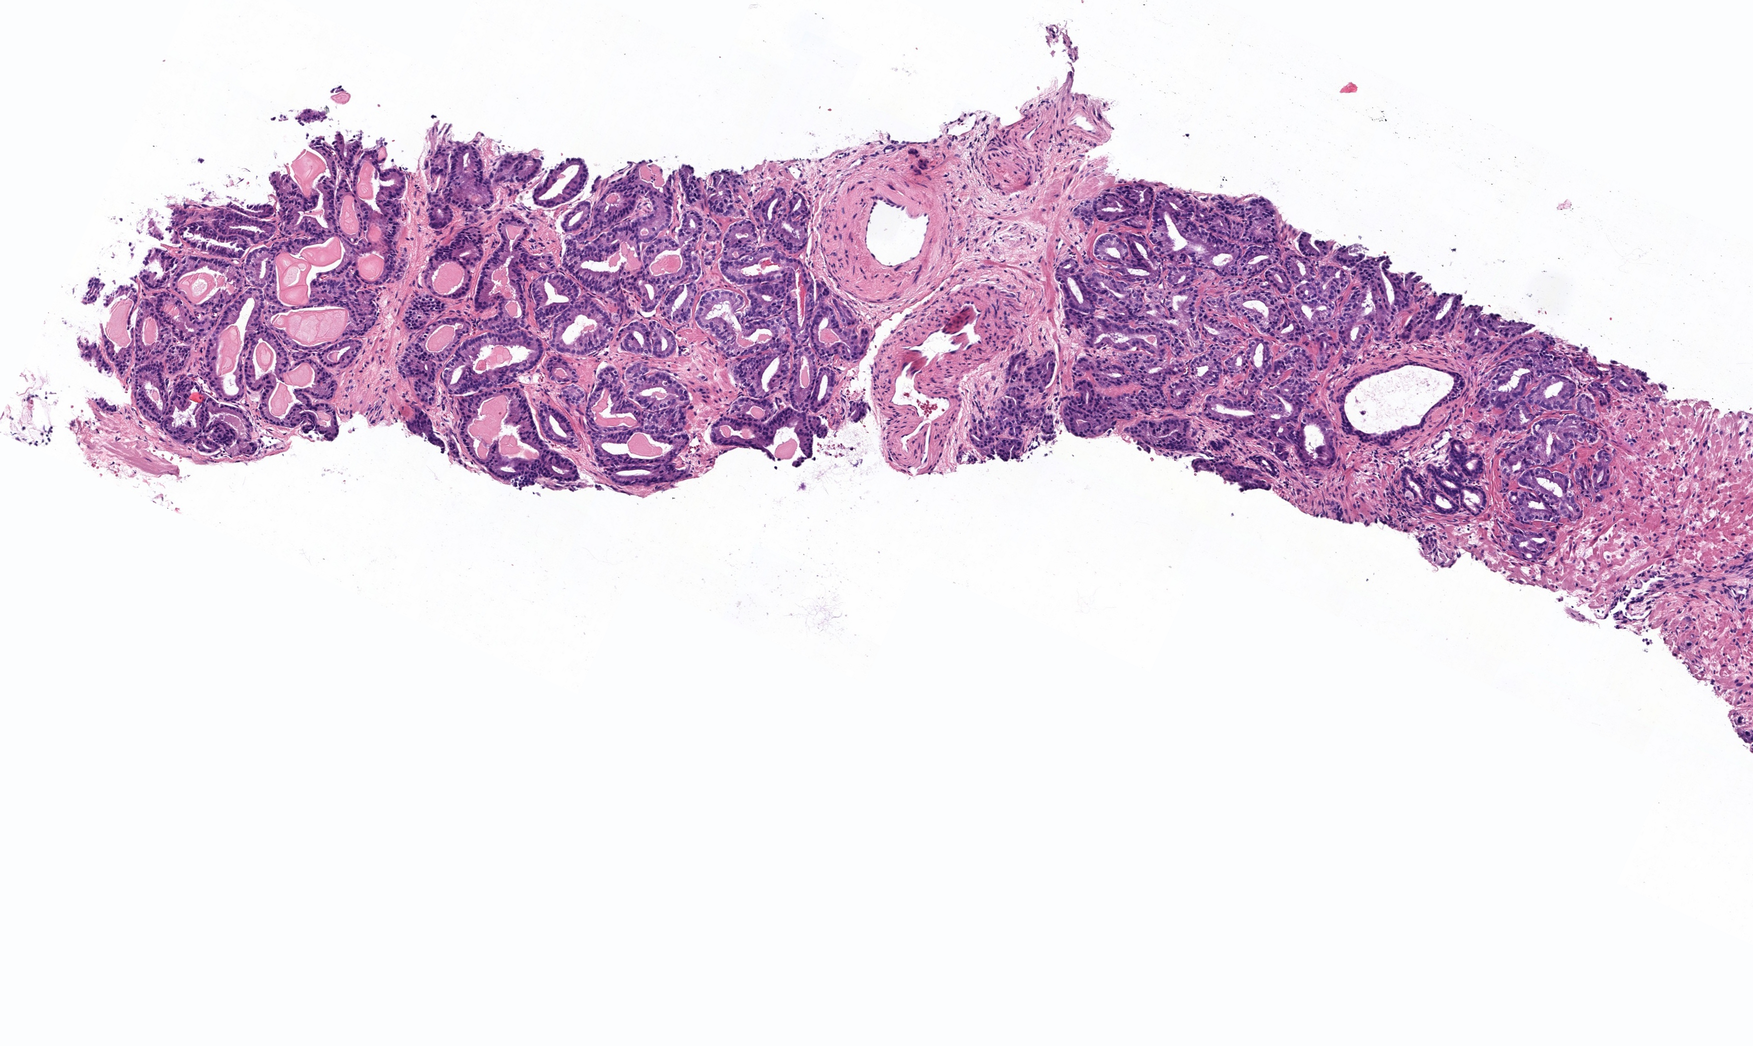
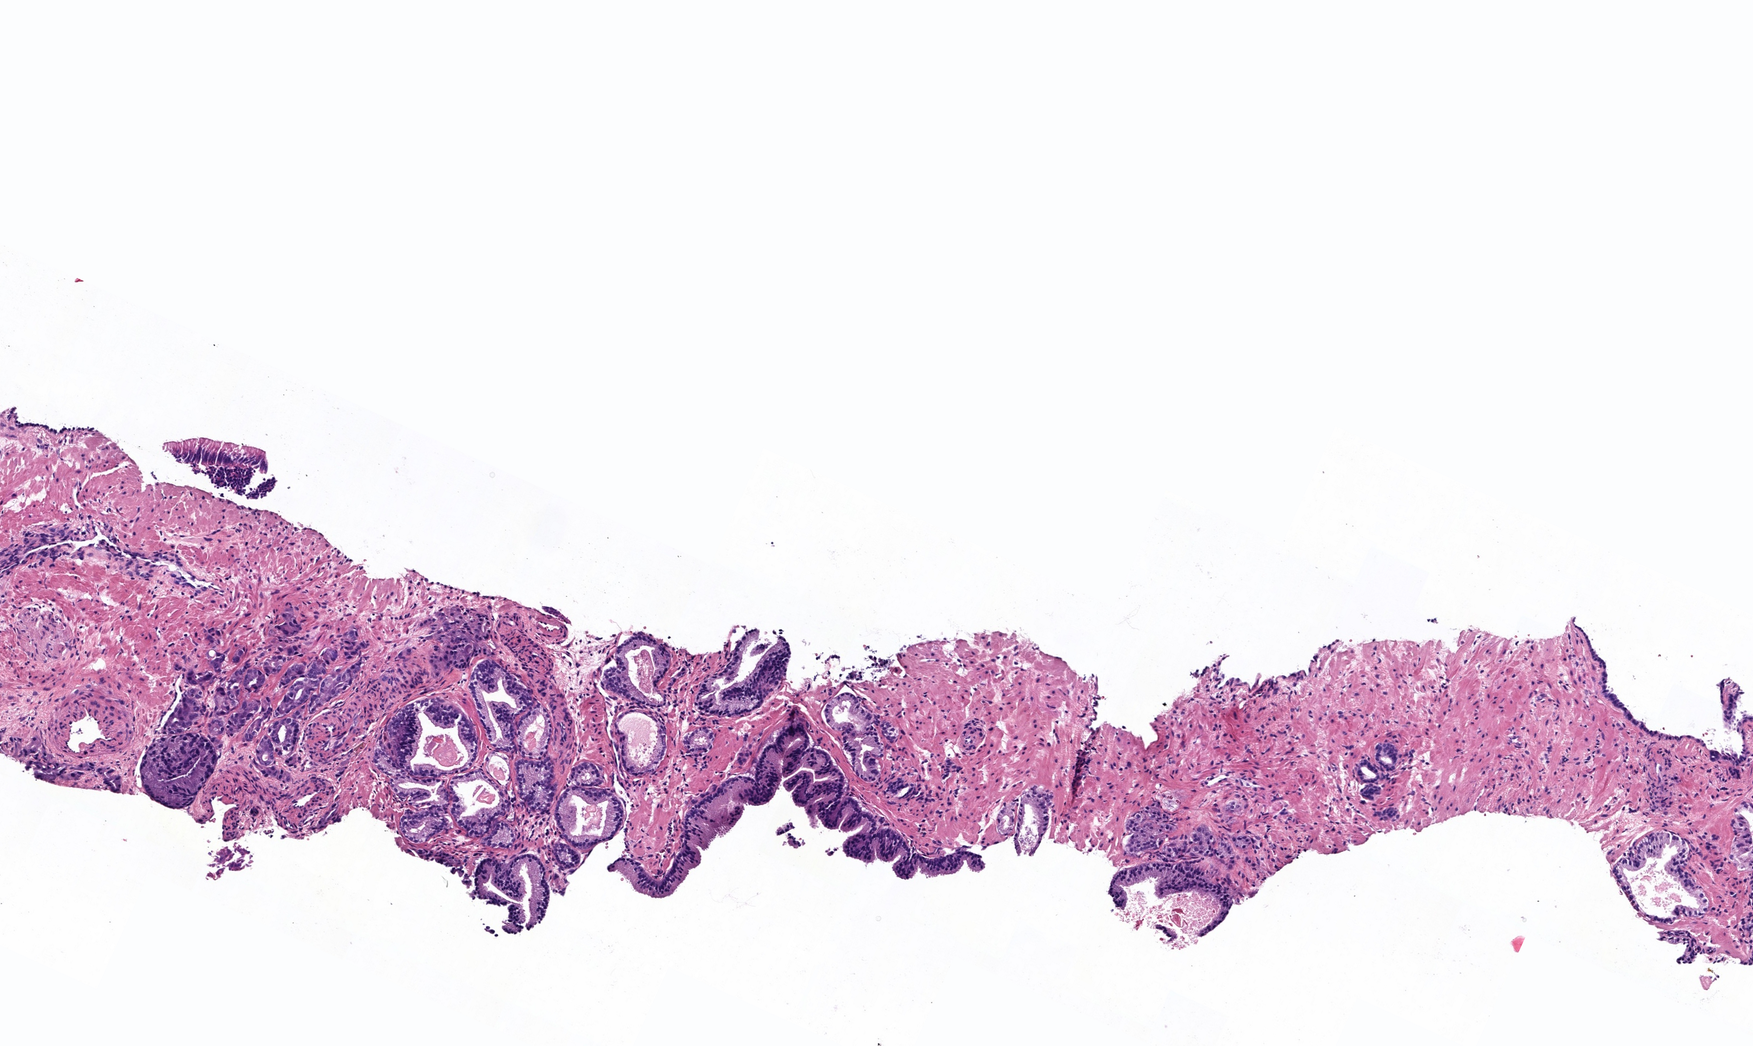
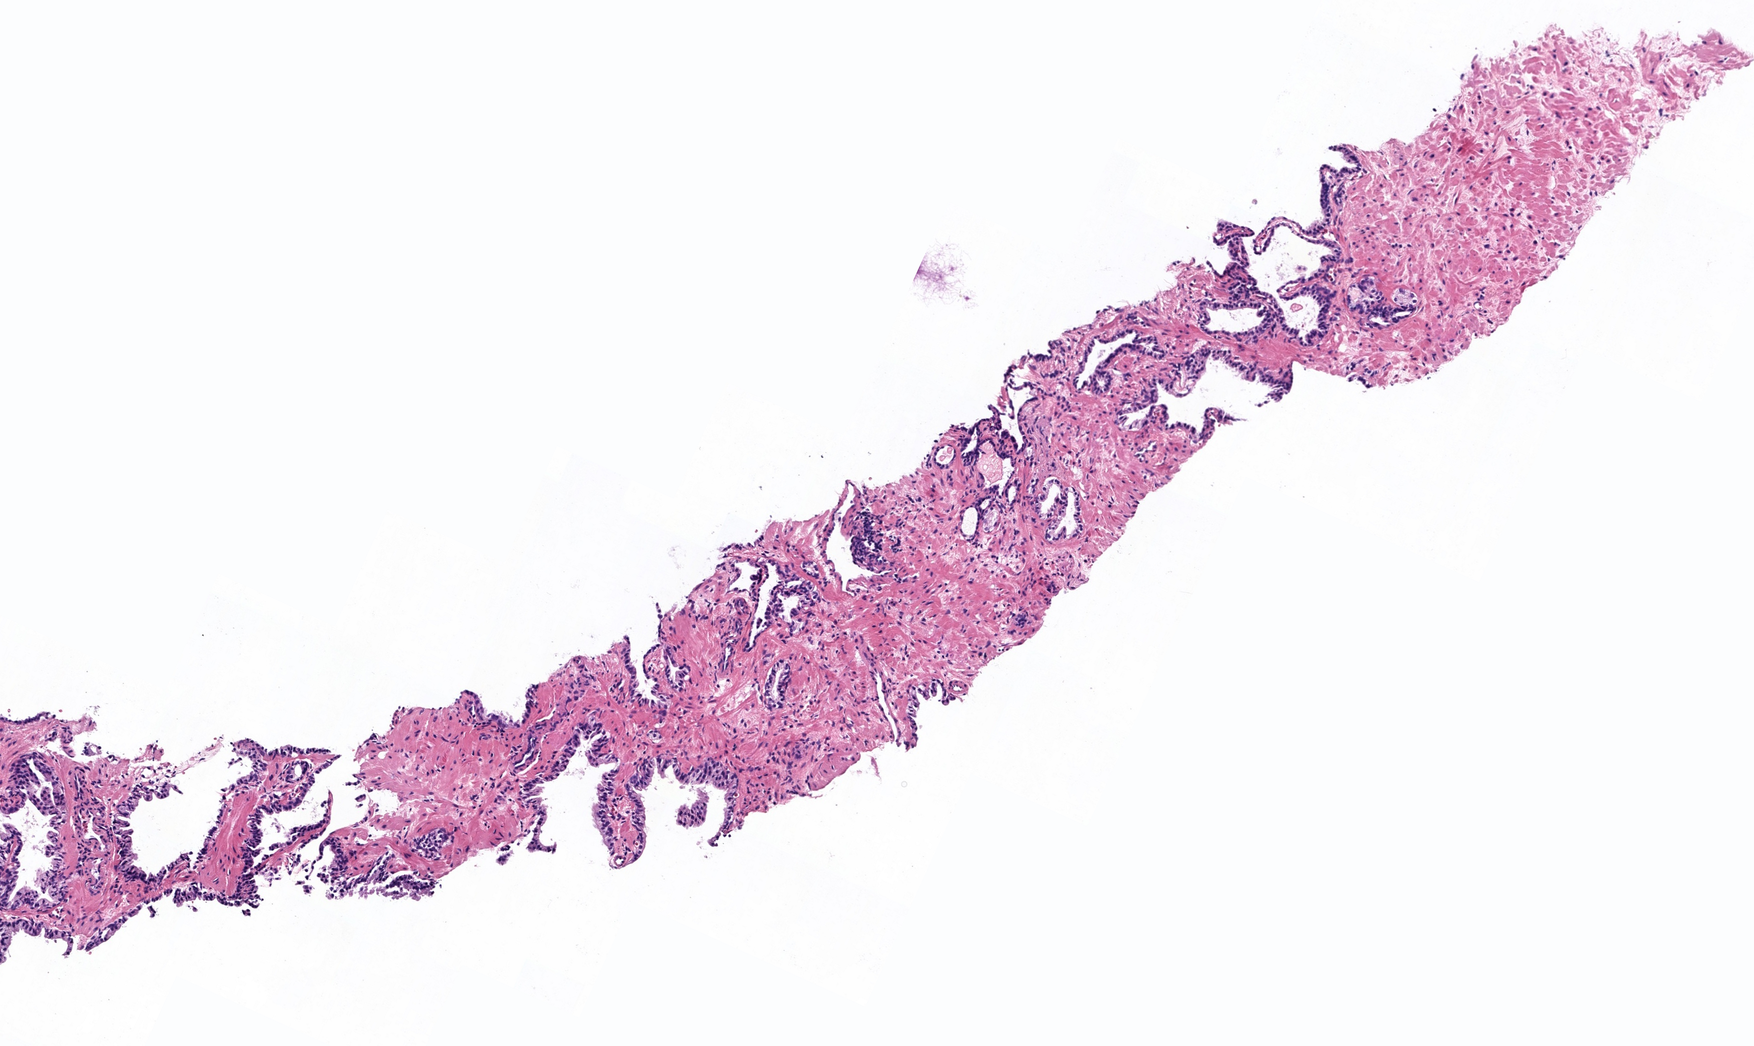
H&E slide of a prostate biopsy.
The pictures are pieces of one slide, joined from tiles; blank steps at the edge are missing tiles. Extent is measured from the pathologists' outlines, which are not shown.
Prostatic adenocarcinoma. The tumor in these pieces is Gleason patterns 4 and 3 and involves about 15% of the tissue.
The biopsy was reported as Gleason score 3+4=7, grade group 2.